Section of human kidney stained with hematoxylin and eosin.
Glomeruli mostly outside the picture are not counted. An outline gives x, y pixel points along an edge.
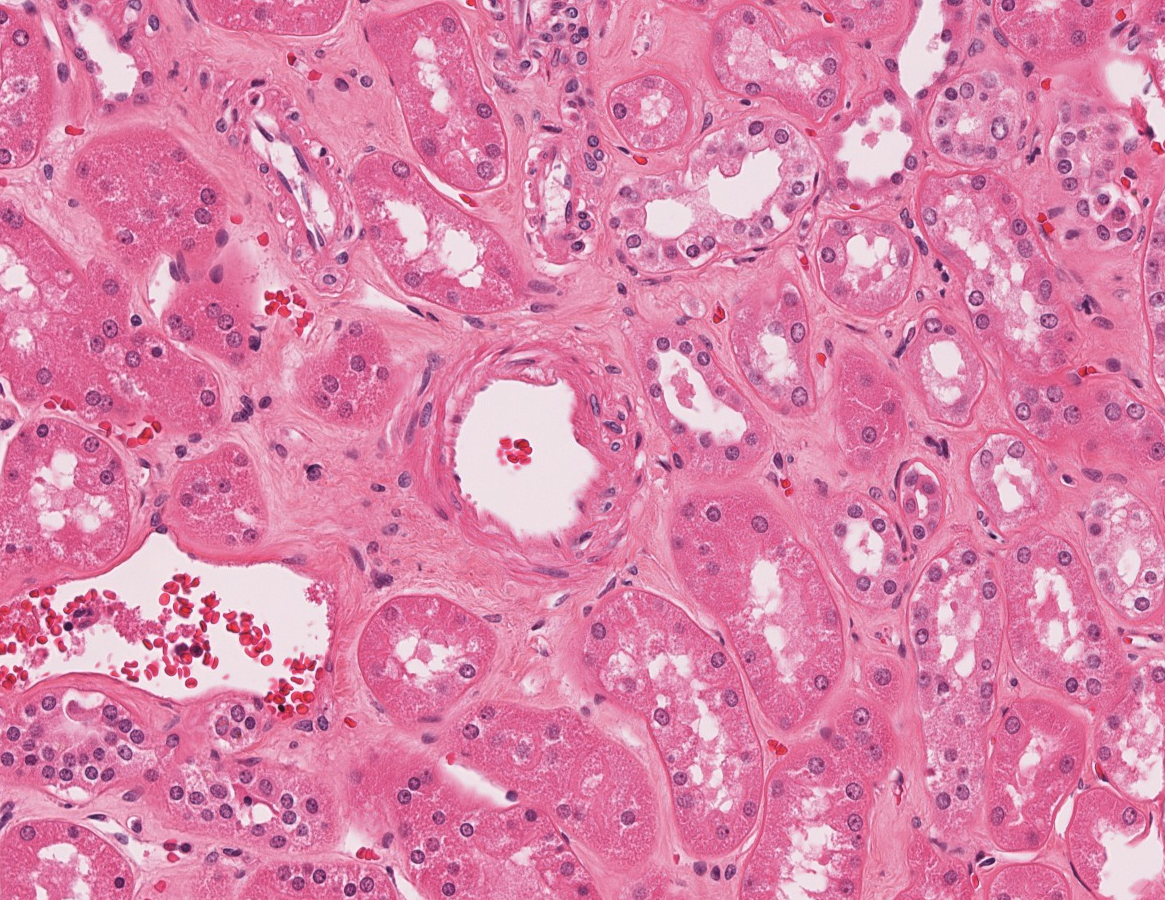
This field holds no glomerulus.